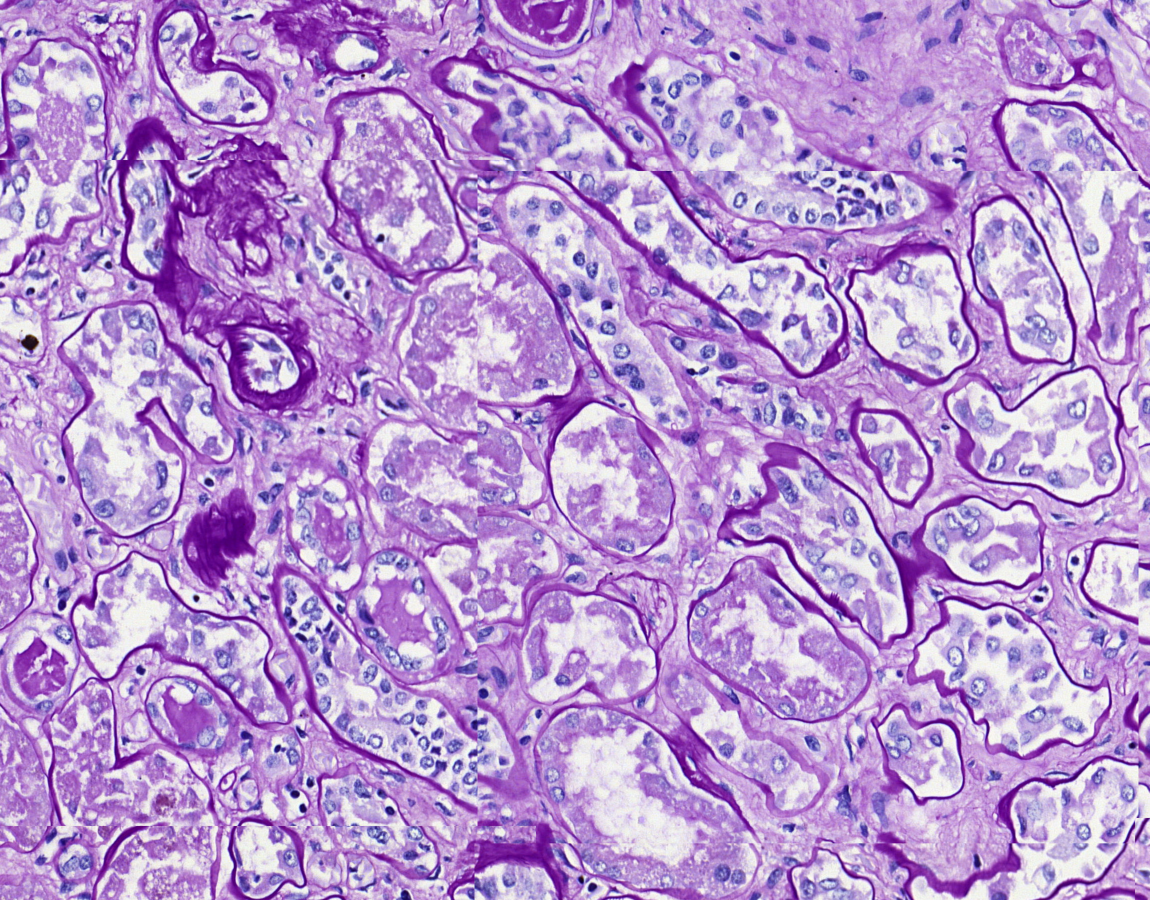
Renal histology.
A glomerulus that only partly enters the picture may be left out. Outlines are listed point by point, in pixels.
This field holds no glomerulus.